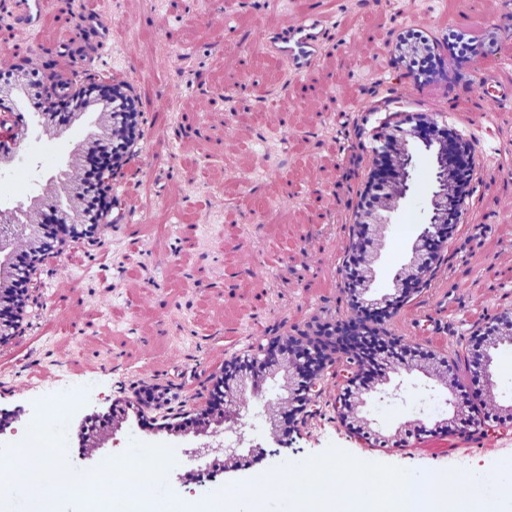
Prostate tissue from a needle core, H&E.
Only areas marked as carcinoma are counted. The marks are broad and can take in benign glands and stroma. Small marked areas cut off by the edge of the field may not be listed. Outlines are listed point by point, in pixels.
Benign prostatic tissue; no carcinoma.